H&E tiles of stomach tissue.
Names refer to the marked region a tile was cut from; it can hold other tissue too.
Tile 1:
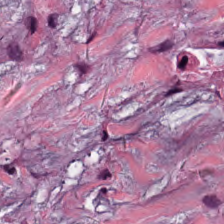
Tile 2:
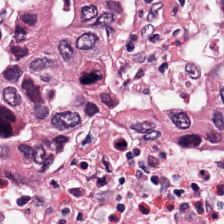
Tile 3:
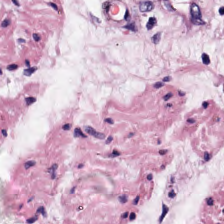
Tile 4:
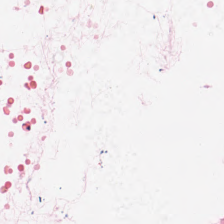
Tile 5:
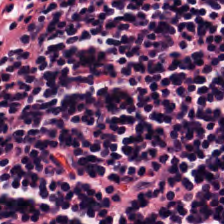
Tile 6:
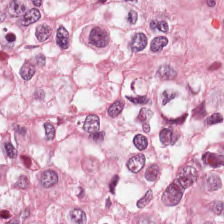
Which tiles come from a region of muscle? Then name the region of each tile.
Tile 3.
Tile 1: stroma.
Tile 2: tumor epithelium.
Tile 3: muscle.
Tile 4: mucus.
Tile 5: lymphocyte aggregate.
Tile 6: tumor epithelium.